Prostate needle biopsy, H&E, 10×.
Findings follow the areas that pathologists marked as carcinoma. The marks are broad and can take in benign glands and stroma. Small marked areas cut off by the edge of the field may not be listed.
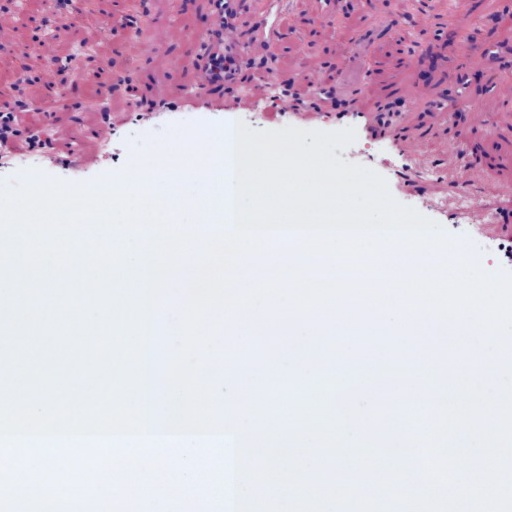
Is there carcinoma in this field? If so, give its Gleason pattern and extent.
Benign prostatic tissue; no carcinoma.